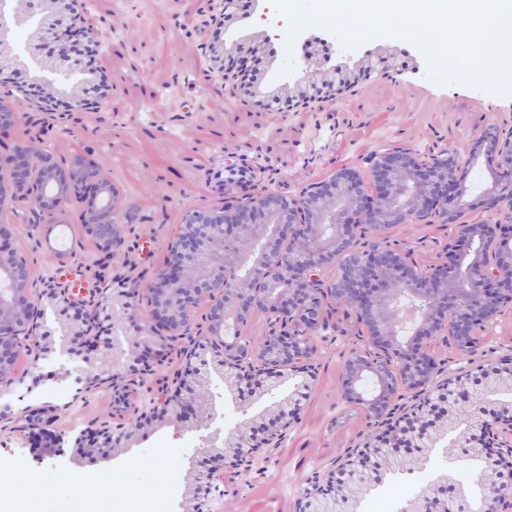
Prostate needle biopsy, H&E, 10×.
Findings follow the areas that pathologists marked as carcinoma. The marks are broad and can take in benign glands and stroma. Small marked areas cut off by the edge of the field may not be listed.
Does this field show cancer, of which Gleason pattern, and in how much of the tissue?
Yes: adenocarcinoma of the prostate, Gleason pattern 3.
Pattern 3 in about 35% of the tissue.